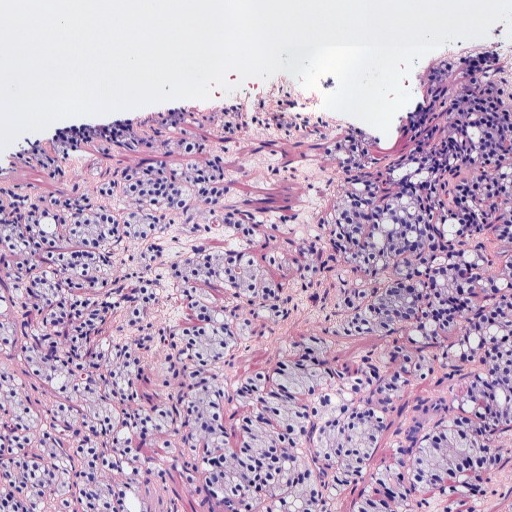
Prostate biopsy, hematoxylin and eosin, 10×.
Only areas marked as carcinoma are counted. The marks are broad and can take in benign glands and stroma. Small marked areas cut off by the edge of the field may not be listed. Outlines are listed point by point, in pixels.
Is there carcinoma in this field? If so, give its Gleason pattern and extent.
Yes: adenocarcinoma of the prostate, Gleason pattern 4.
Pattern 4 in nearly all of the tissue.
Pattern 4:
511,54 439,66 406,160 212,120 63,137 0,179 0,511 511,511